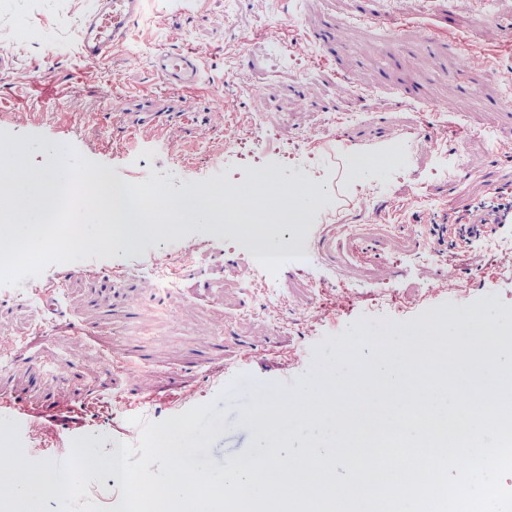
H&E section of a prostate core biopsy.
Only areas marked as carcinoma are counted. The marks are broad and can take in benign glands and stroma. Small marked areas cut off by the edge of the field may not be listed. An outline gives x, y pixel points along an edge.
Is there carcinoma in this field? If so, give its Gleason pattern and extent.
No carcinoma. Benign prostate.